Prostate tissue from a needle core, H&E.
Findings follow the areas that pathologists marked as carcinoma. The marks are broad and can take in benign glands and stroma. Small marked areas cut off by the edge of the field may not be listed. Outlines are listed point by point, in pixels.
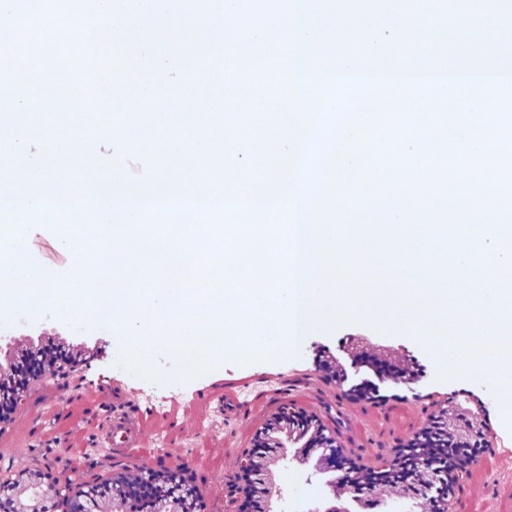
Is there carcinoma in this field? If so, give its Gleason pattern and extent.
Benign prostatic tissue; no carcinoma.